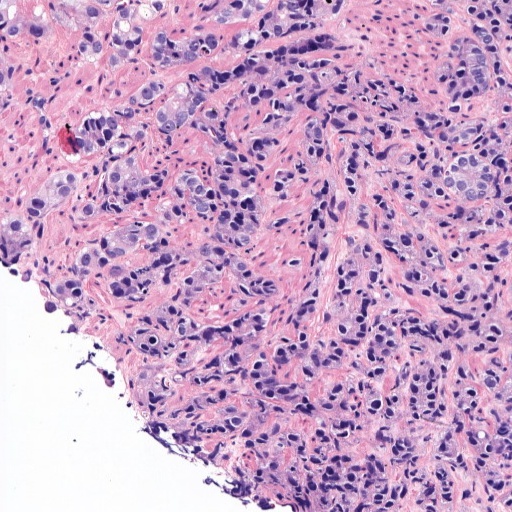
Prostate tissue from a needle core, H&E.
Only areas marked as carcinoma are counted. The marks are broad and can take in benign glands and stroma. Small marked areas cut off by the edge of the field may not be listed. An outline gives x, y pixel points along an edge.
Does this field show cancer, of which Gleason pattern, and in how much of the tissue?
Yes: prostatic adenocarcinoma, Gleason pattern 5.
Pattern 5 in about 75% of the tissue.
Pattern 5:
(270, 0) (188, 72) (193, 163) (76, 249) (59, 308) (302, 511) (511, 511) (511, 0)